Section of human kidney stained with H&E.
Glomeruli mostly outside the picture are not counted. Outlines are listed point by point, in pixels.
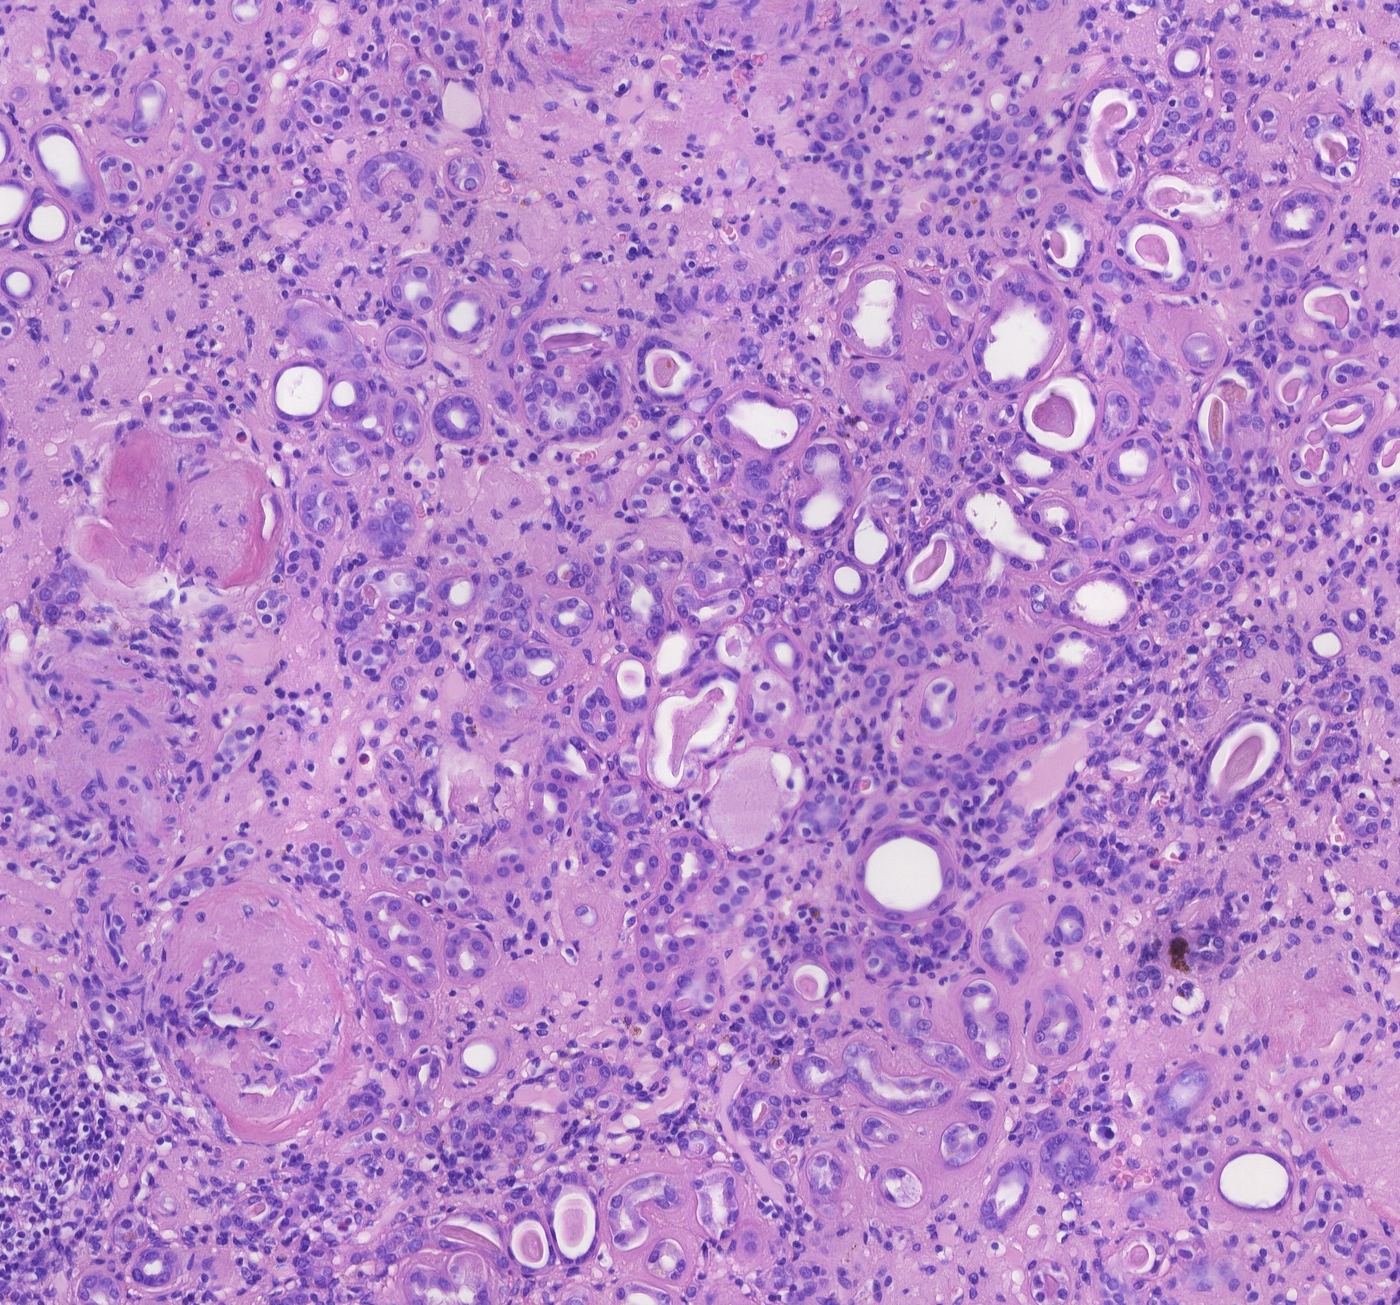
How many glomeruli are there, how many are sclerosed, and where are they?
2 glomeruli, all sclerotic.
Sclerotic:
- 121,438 81,536 106,570 138,578 178,573 206,591 270,581 287,557 284,489 264,459 240,442 206,444 148,419
- 243,871 201,887 164,931 145,986 148,1028 196,1103 231,1135 279,1136 347,1082 361,1041 359,993 324,915 287,886